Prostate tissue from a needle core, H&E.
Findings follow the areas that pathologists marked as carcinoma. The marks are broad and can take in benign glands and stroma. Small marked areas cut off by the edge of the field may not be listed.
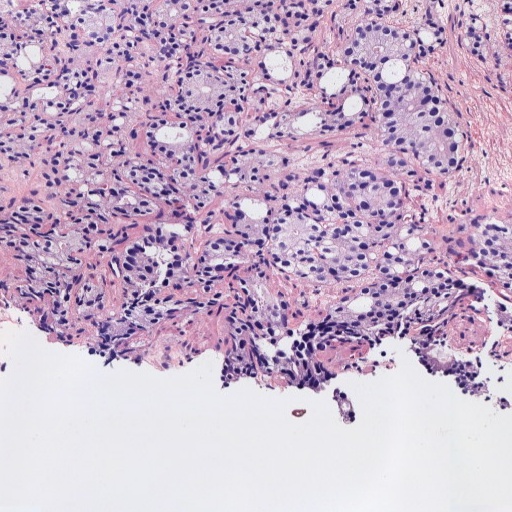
Adenocarcinoma, Gleason pattern 4 in nearly all of the tissue.